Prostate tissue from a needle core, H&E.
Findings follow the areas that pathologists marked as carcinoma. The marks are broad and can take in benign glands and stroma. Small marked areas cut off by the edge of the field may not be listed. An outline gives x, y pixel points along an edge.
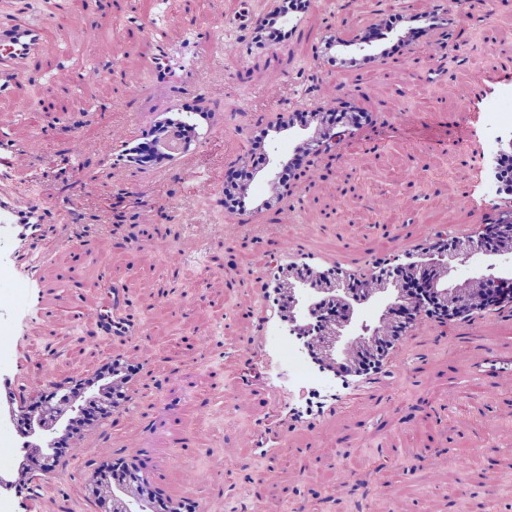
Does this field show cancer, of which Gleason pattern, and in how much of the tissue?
Benign prostatic tissue; no carcinoma.